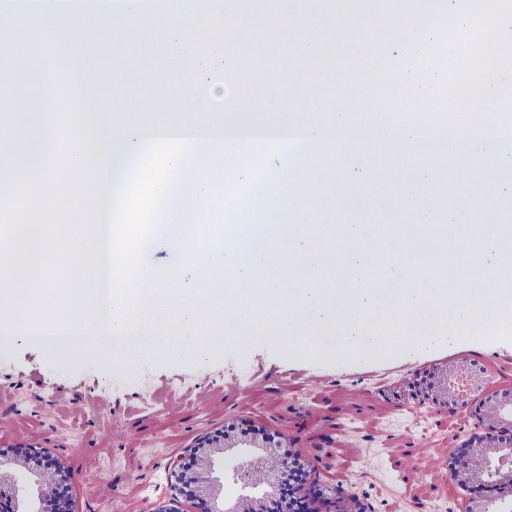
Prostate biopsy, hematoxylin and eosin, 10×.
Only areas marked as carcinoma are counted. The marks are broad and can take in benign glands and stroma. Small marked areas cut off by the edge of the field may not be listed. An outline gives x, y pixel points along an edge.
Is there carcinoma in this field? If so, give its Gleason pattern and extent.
Yes: adenocarcinoma, Gleason pattern 3.
Pattern 3 in about 15% of the tissue.
Pattern 3:
376,392 376,402 398,413 428,407 462,414 471,432 442,458 444,481 463,498 461,511 496,511 497,505 511,511 511,381 497,361 456,355 405,372